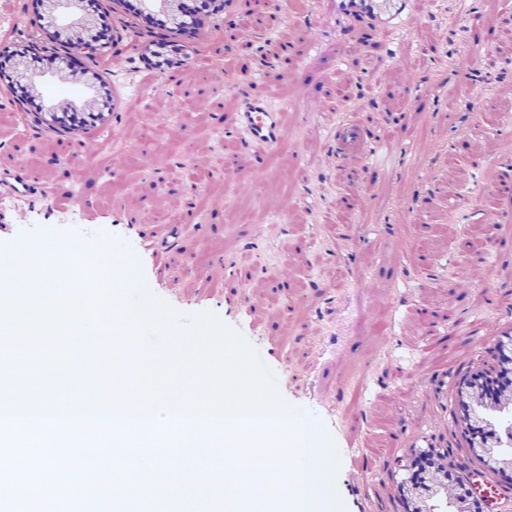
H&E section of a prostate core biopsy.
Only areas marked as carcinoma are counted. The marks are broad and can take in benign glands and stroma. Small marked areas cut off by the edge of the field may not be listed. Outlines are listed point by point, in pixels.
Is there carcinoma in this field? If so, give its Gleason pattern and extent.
No carcinoma. Benign prostate.